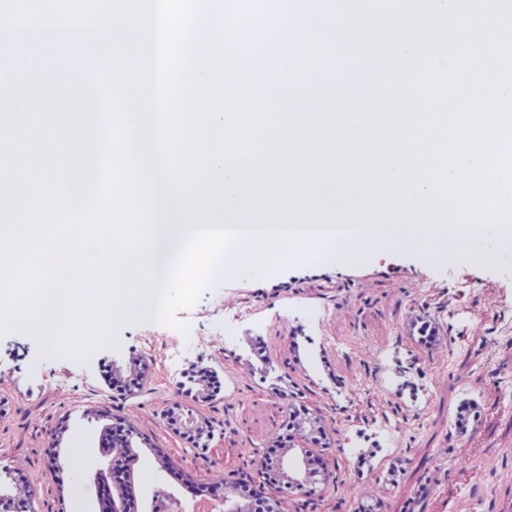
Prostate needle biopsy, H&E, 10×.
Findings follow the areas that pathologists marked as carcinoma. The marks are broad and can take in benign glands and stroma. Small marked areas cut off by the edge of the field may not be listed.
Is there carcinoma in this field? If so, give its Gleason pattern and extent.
Yes: adenocarcinoma of the prostate, Gleason pattern 4.
Pattern 4 in about 80% of the tissue.
No cribriform glands.